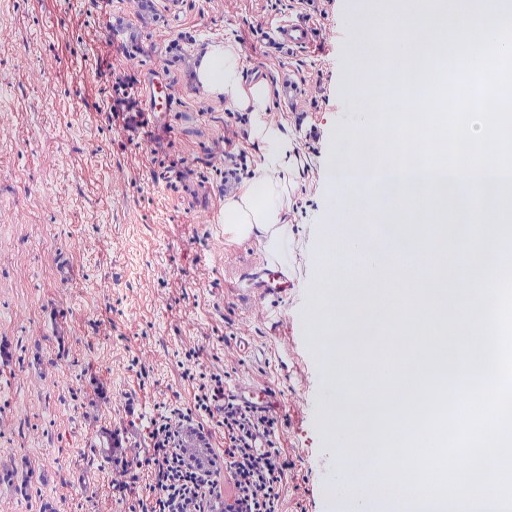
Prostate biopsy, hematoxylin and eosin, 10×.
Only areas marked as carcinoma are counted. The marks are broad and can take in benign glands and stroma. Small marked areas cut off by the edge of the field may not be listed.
Adenocarcinoma, Gleason pattern 5 in about 40% of the tissue.